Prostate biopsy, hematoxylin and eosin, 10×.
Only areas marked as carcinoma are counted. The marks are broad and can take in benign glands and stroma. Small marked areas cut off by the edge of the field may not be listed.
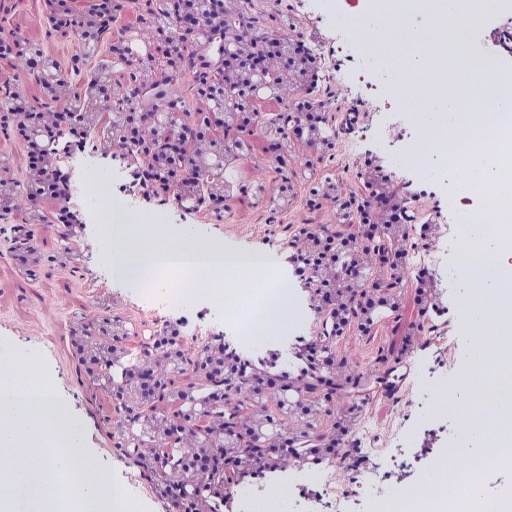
Adenocarcinoma, Gleason pattern 4 in about 70% of the tissue.
Cribriform pattern: absent.